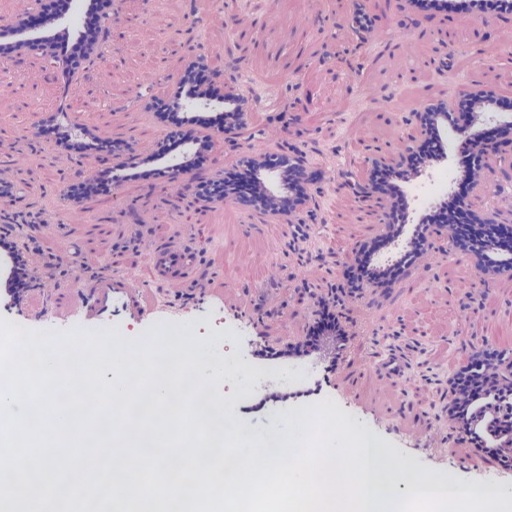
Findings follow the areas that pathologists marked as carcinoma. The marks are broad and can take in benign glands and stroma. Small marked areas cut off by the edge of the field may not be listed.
Prostate biopsy, hematoxylin and eosin, 10×.
No carcinoma. Benign prostate.